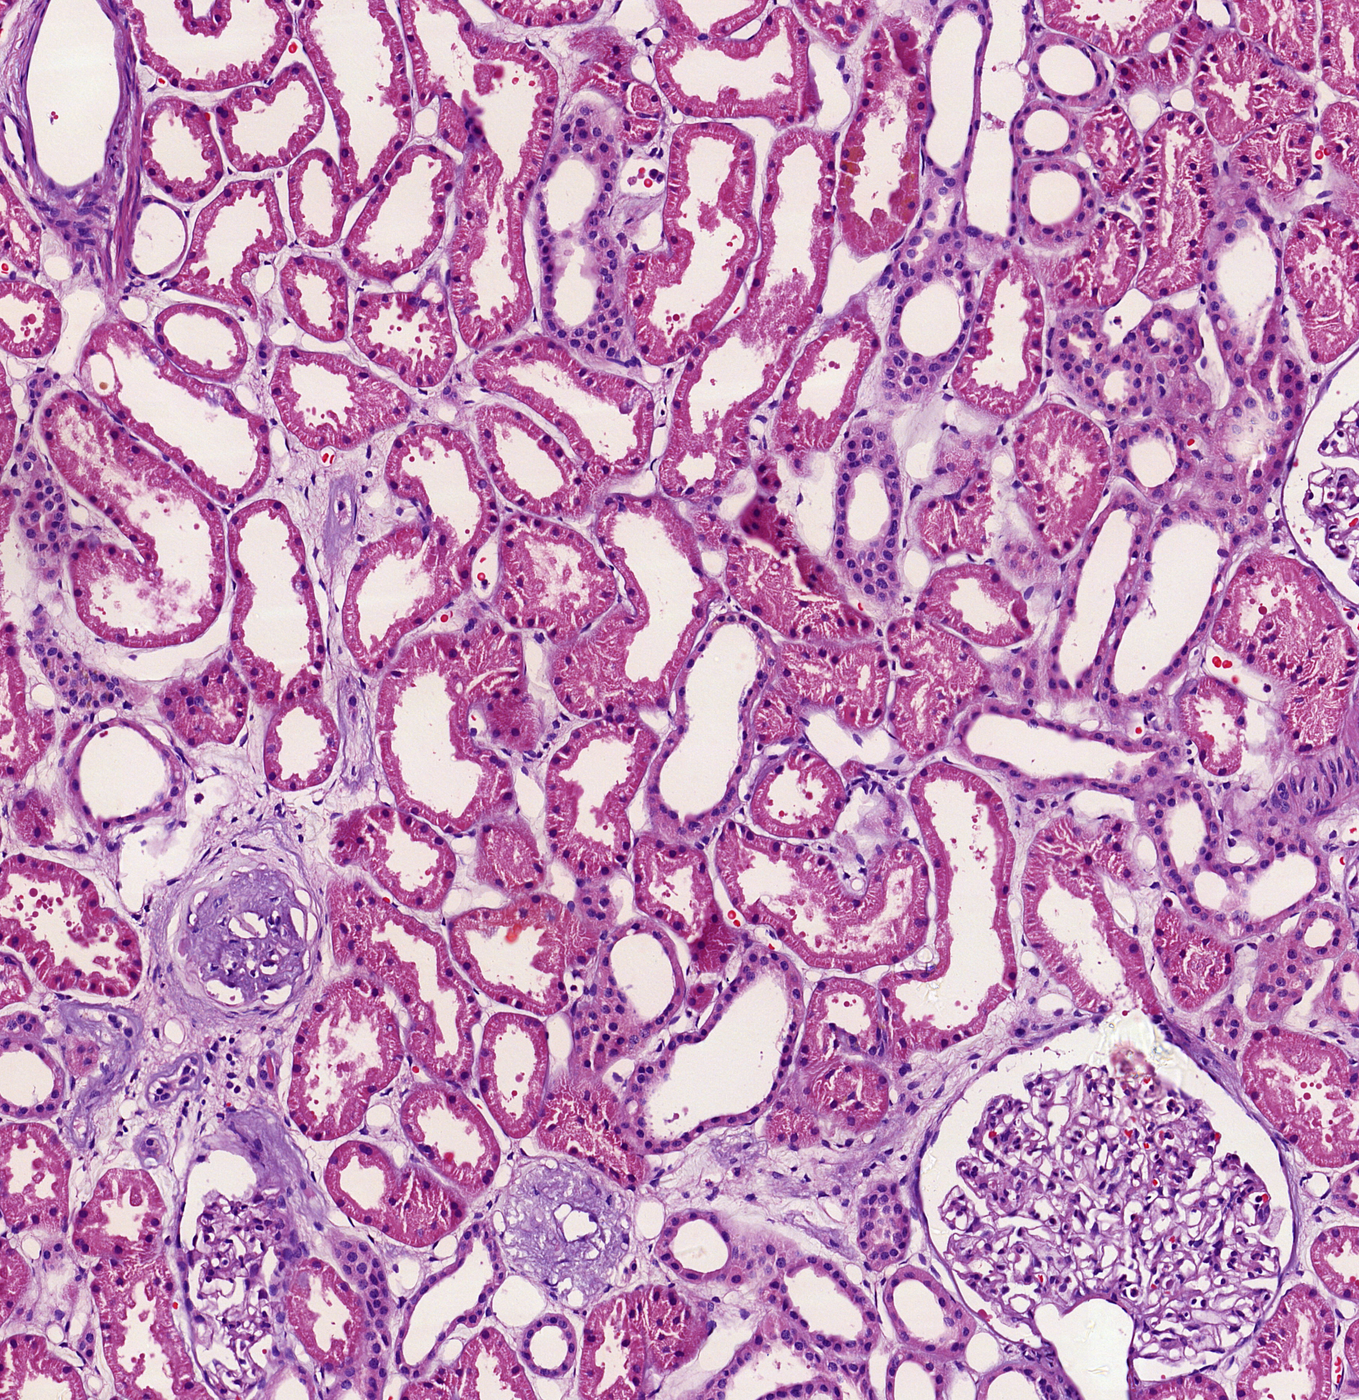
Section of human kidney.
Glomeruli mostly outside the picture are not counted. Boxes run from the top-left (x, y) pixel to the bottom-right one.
Non-sclerosed glomerulus: (174, 846) to (341, 1022)
Non-sclerosed glomerulus: (917, 990) to (1311, 1385)
2 glomeruli, none sclerotic.